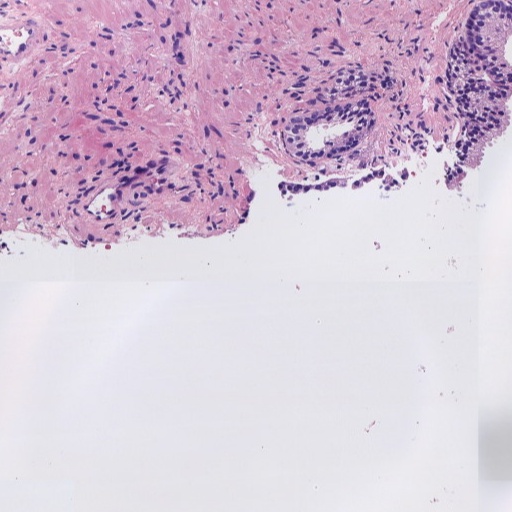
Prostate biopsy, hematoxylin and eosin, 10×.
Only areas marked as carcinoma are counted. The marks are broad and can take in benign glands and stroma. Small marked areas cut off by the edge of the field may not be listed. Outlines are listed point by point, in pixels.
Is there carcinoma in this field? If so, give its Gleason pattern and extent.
Benign prostatic tissue; no carcinoma.